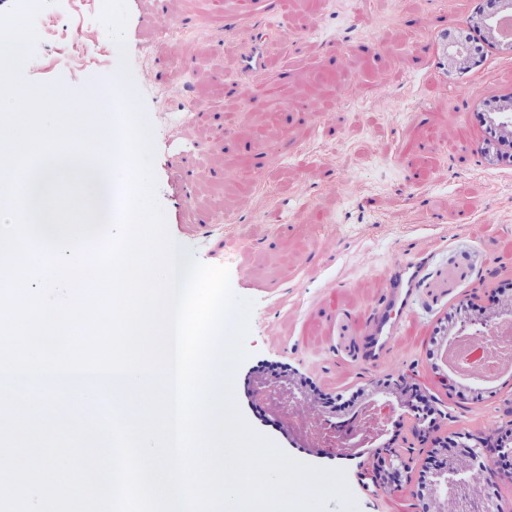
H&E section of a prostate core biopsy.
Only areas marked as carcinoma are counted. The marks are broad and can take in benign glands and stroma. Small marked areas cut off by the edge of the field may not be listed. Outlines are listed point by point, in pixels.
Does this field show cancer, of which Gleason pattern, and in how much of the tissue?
Yes: adenocarcinoma of the prostate, Gleason pattern 3.
Pattern 3 in about 25% of the tissue.
Pattern 3:
511,282 494,302 471,297 444,312 429,337 427,381 324,391 283,362 262,361 241,377 246,406 290,447 327,461 387,451 404,416 426,454 416,476 420,511 511,511 496,480 511,479
511,0 478,0 464,19 451,19 435,29 429,38 430,67 440,83 459,88 487,68 511,59
511,80 490,88 480,96 472,111 479,122 475,147 480,158 490,163 511,165